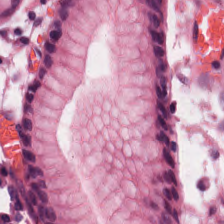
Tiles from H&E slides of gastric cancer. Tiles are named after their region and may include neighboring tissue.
Tissue type: normal gastric mucosa.
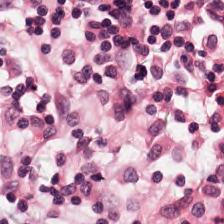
Tissue type: lymphocyte aggregate.
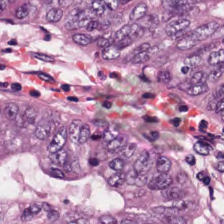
Tissue type: tumor epithelium.
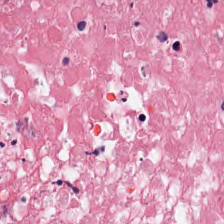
Tissue type: debris.
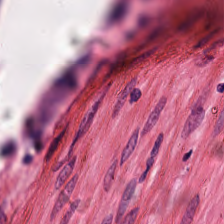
Tissue type: smooth muscle.
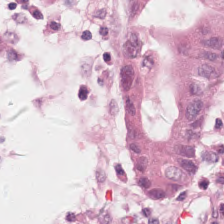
Tissue type: normal gastric mucosa.
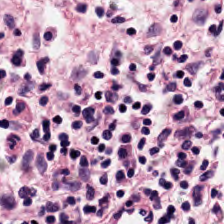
Tissue type: lymphocyte aggregate.
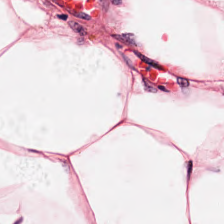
Tissue type: adipose tissue.